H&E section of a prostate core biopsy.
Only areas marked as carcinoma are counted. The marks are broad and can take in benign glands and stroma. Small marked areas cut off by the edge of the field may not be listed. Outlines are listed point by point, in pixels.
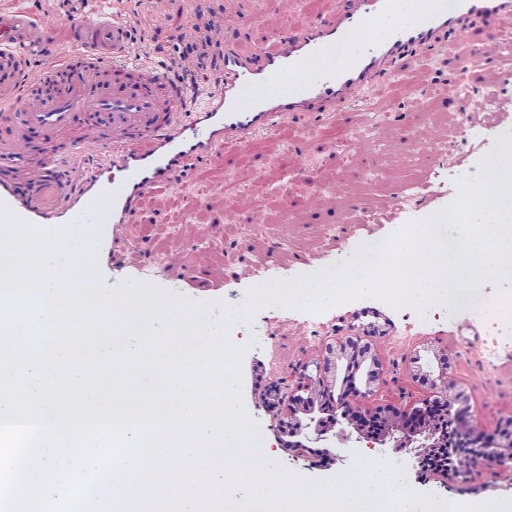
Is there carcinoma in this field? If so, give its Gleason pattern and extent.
Benign prostatic tissue; no carcinoma.